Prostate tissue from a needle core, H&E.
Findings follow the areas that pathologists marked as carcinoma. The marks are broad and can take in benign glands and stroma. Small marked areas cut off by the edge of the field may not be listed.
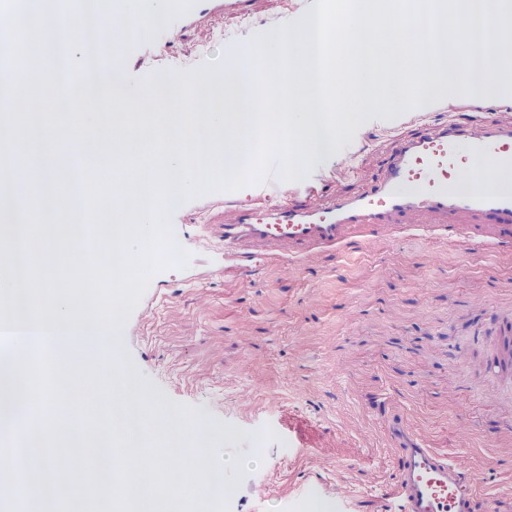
Benign prostatic tissue; no carcinoma.